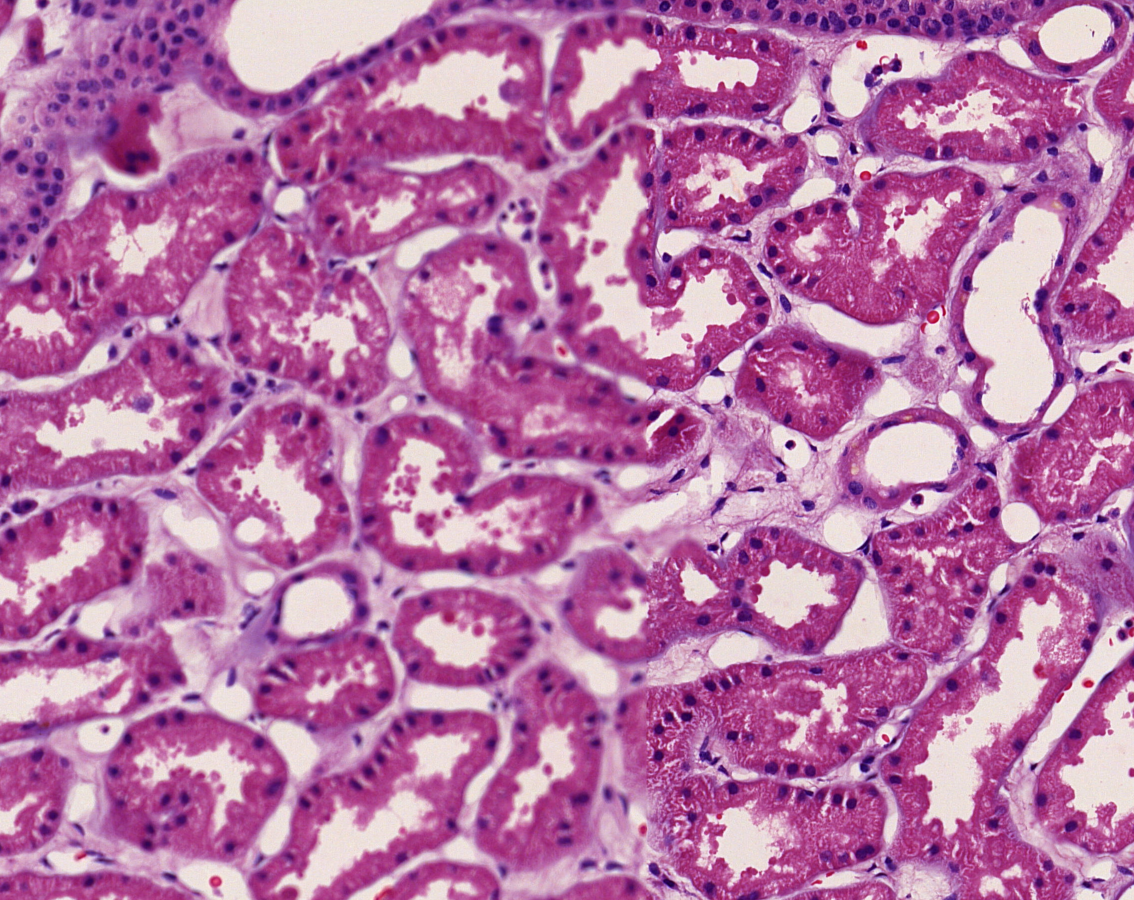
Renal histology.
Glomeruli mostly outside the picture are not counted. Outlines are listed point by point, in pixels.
No glomeruli in this field.